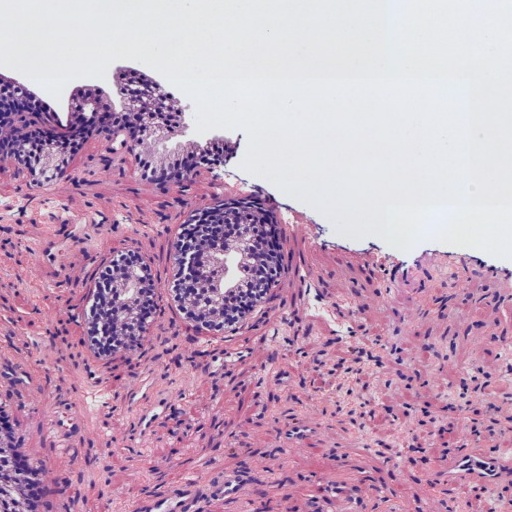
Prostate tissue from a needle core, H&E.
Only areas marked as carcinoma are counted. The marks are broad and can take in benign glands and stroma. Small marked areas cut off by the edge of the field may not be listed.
No carcinoma. Benign prostate.